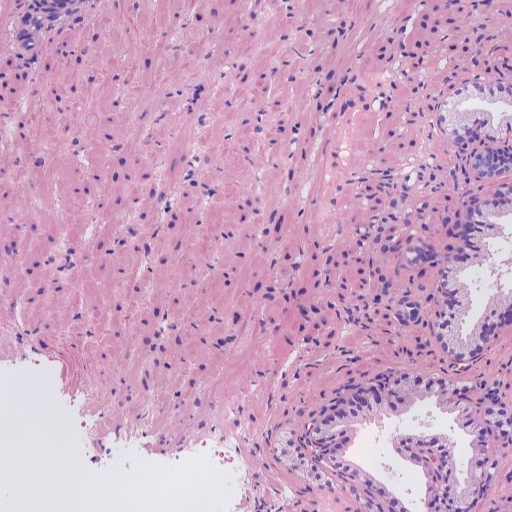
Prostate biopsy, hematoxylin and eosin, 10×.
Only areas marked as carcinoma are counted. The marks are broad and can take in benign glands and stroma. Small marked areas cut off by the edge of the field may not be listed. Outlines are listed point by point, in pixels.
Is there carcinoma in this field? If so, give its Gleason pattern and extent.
Benign prostatic tissue; no carcinoma.